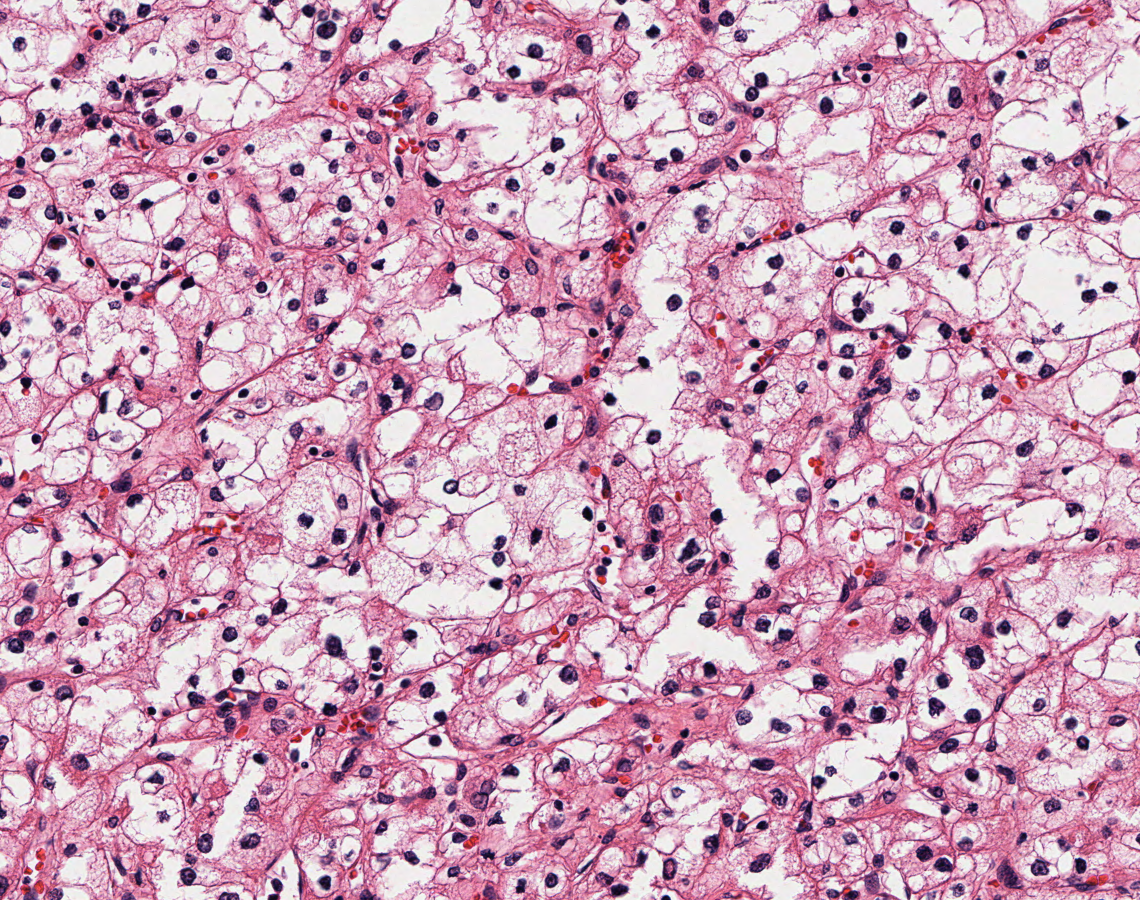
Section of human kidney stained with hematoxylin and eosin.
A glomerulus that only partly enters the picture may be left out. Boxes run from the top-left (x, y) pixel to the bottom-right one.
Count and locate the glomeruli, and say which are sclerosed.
This field holds no glomerulus.